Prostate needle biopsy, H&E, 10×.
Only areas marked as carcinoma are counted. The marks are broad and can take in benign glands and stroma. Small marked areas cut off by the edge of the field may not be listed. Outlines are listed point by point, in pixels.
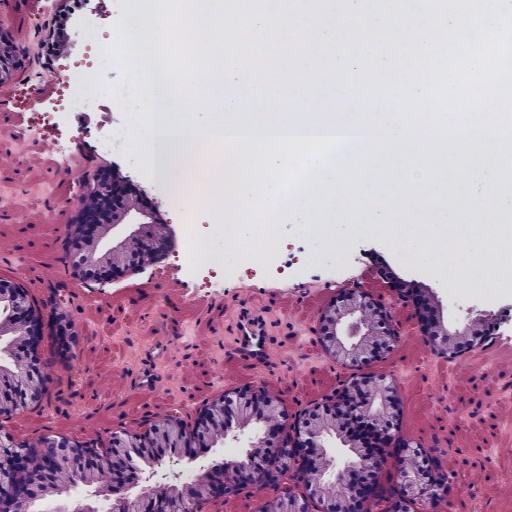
Benign prostatic tissue; no carcinoma.